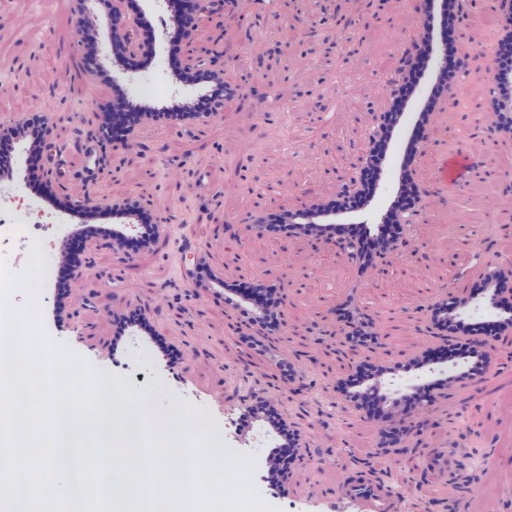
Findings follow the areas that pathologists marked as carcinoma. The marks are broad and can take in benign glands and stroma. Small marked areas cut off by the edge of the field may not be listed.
H&E section of a prostate core biopsy.
Benign prostatic tissue; no carcinoma.